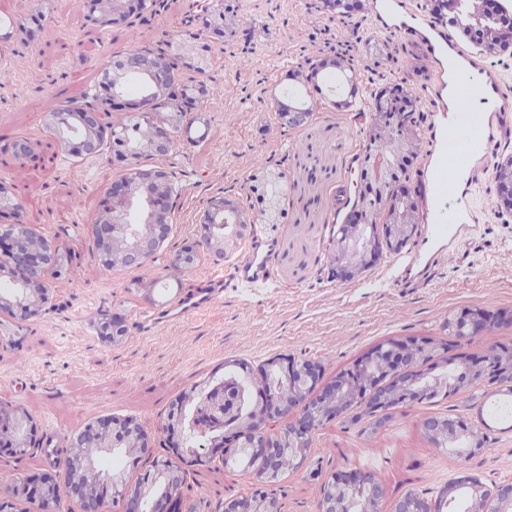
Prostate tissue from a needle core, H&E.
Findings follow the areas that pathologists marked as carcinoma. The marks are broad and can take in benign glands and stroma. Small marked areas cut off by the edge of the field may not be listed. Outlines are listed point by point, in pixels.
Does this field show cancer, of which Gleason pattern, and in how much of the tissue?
Yes: adenocarcinoma, Gleason pattern 3.
Pattern 3 in about 80% of the tissue.
Pattern 3:
0,0 0,511 452,511 459,493 461,511 511,511 511,422 487,419 511,399 501,300 457,298 337,364 216,364 85,435 17,404 14,376 389,262 430,284 511,240 511,157 408,274 388,255 427,206 401,190 432,68 373,0 292,0 250,167 221,194 188,168 221,77 276,40 273,0
409,0 448,40 483,56 511,59 511,24 476,0